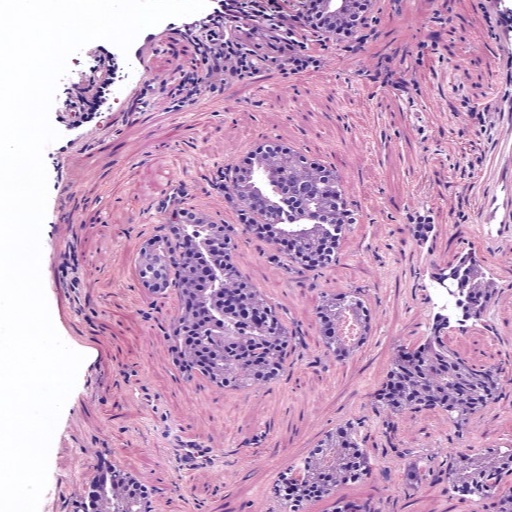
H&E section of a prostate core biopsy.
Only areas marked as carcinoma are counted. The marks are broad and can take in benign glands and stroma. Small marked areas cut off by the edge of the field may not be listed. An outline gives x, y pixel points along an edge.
Diagnosis: adenocarcinoma of the prostate
Gleason pattern 4: about 15% of the tissue
Pattern 4:
511,354 470,366 453,352 449,317 434,312 283,448 264,481 273,511 511,511 511,438 458,441 467,419 511,389